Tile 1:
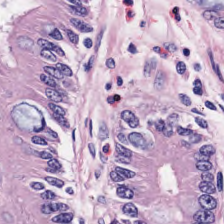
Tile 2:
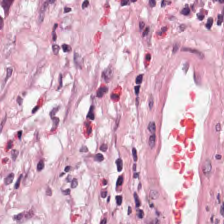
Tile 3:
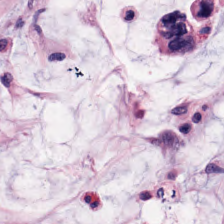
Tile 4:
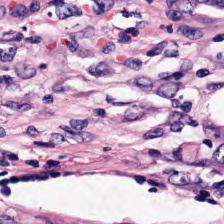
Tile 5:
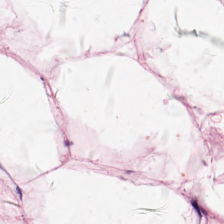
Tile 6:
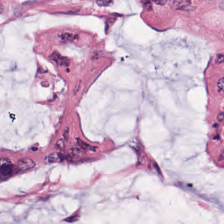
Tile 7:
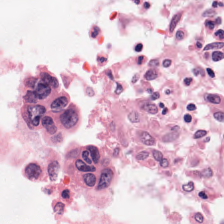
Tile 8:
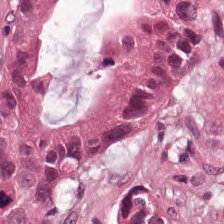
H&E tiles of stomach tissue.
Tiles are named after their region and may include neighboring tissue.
Tile 1: normal mucosa.
Tile 2: stroma.
Tile 3: mucus.
Tile 4: stroma.
Tile 5: adipose tissue.
Tile 6: mucus.
Tile 7: debris.
Tile 8: tumor epithelium.